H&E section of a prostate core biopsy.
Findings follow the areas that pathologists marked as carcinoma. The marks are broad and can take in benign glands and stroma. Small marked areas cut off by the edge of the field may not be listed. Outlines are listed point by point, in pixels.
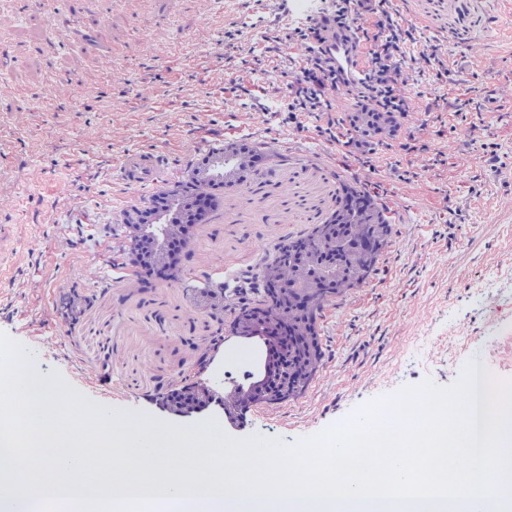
Adenocarcinoma, Gleason pattern 3 in about 35% of the tissue.
Pattern 3:
413,0 351,0 360,21 360,63 350,91 318,132 327,197 284,246 244,258 209,246 212,230 229,220 255,174 257,149 241,136 200,136 157,174 116,192 0,169 1,194 74,204 125,252 159,320 152,408 178,419 220,411 229,424 298,399 321,403 334,392 335,362 323,342 321,316 385,271 408,238 391,174 415,142 426,96 426,52